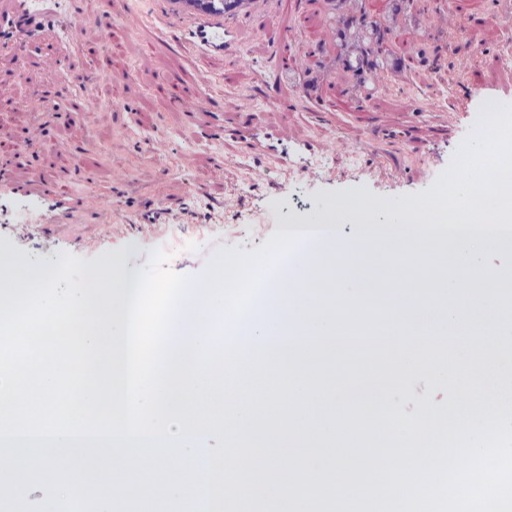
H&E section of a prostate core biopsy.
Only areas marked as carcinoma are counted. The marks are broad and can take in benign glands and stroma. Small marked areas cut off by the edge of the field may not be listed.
Adenocarcinoma, Gleason pattern 5 in about 10% of the tissue.